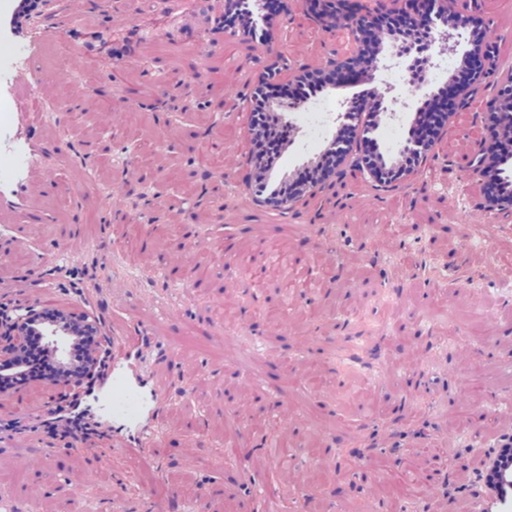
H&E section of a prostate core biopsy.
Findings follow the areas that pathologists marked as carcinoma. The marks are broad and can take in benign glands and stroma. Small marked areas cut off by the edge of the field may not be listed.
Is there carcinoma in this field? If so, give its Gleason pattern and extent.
No carcinoma. Benign prostate.